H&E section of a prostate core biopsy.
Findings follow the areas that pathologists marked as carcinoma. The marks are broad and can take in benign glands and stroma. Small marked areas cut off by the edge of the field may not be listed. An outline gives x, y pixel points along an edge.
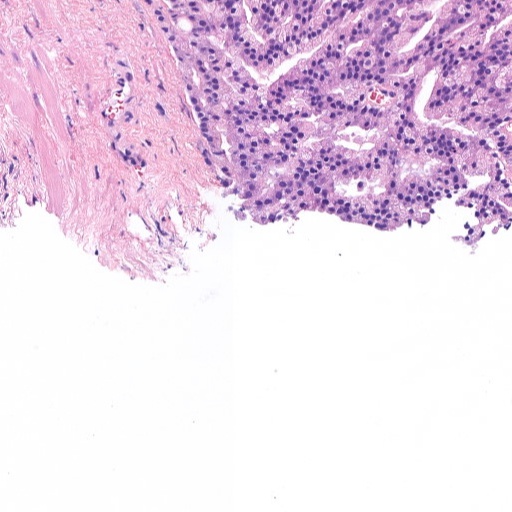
Diagnosis: prostatic adenocarcinoma
Gleason pattern 4: about 55% of the tissue
No cribriform glands.
Pattern 4:
(140, 0) (185, 54) (220, 192) (253, 212) (399, 222) (511, 184) (511, 0)